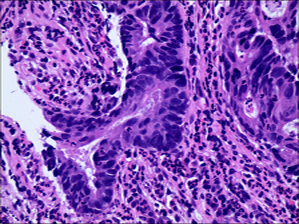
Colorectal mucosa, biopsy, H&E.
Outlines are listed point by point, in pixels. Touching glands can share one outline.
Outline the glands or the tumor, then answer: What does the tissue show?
Tumor epithelium:
170,0 101,0 107,11 119,16 123,52 129,63 122,101 115,108 112,95 116,82 108,74 100,87 92,89 93,99 87,105 93,111 90,118 43,107 45,118 55,127 43,133 76,147 100,137 118,119 129,116 100,142 94,153 94,188 88,185 86,173 73,159 66,158 48,143 43,145 44,163 55,176 61,177 68,208 77,216 84,212 111,213 111,195 126,150 135,145 167,150 181,140 183,125 179,115 187,107 187,98 177,88 186,80 180,72 181,61 176,57 176,49 182,42 181,20; excluding 158,92 159,94 158,100 155,103 151,104 149,109 146,112 137,116 131,115 131,113 145,94 153,91
230,0 233,19 220,38 219,57 230,104 244,129 267,142 286,173 298,181 298,136 291,137 282,129 298,118 298,68 285,66 268,40 251,39 258,30 259,0
289,0 281,23 267,26 279,43 289,39 296,44 298,43 298,32 292,28 295,24 295,13 298,11 298,0
Adenocarcinoma.